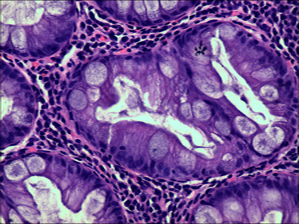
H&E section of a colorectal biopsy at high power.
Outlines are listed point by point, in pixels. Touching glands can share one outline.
Glands:
(0, 2) (0, 49) (5, 52) (47, 56) (64, 44) (75, 30) (75, 0)
(0, 59) (0, 148) (16, 144) (29, 132) (36, 107) (32, 90) (23, 76)
(0, 161) (0, 223) (125, 223) (107, 184) (72, 159) (31, 152)
(298, 78) (248, 32) (212, 22) (163, 46) (79, 64) (59, 95) (74, 130) (118, 164) (187, 181) (255, 165) (291, 141)
(95, 0) (101, 9) (113, 16) (141, 25) (176, 19) (199, 3) (199, 0)
(298, 176) (272, 173) (233, 181) (202, 200) (189, 223) (298, 223)
Impression: serrated adenoma.